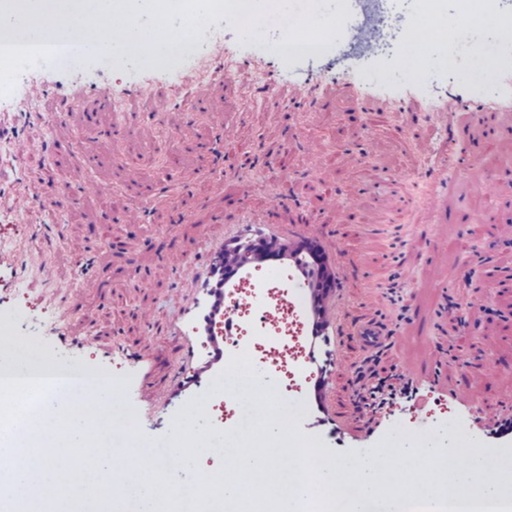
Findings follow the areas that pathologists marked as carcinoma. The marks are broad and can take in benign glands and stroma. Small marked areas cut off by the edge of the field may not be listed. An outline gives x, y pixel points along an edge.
H&E section of a prostate core biopsy.
No carcinoma. Benign prostate.